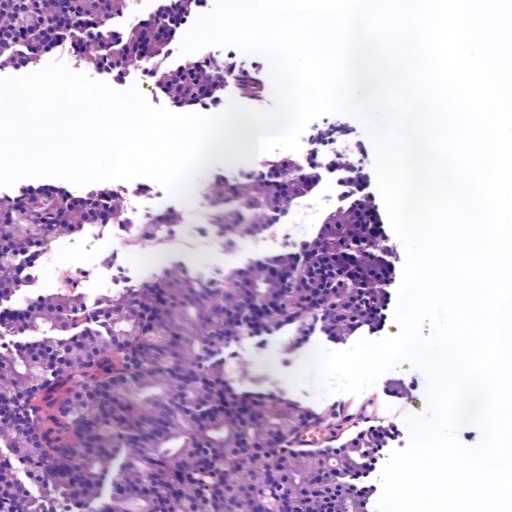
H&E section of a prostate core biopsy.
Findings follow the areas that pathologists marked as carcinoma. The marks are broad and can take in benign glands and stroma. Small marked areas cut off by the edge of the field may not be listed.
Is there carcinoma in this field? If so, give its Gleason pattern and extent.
Yes: adenocarcinoma, Gleason pattern 4.
Pattern 4 in under 5% of the tissue.
No cribriform glands.